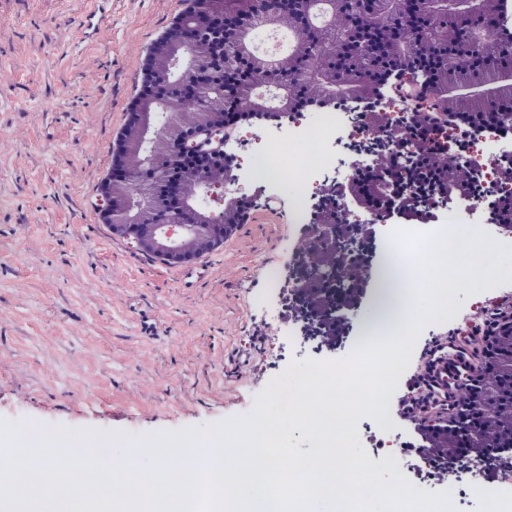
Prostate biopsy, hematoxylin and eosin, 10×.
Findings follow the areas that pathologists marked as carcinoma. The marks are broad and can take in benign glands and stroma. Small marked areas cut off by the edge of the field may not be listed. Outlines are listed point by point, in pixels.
Adenocarcinoma of the prostate, Gleason pattern 4 in about 50% of the tissue.
There is a cribriform component.
Pattern 4:
(108, 203) (108, 232) (148, 269) (189, 269) (258, 218) (233, 160) (244, 133) (349, 112) (353, 151) (317, 185) (280, 269) (284, 321) (331, 350) (361, 306) (380, 228) (466, 207) (511, 232) (511, 164) (474, 159) (475, 145) (511, 137) (511, 0) (206, 0) (163, 38)
(511, 292) (478, 310) (467, 325) (449, 408) (419, 426) (423, 471) (485, 474) (511, 460)